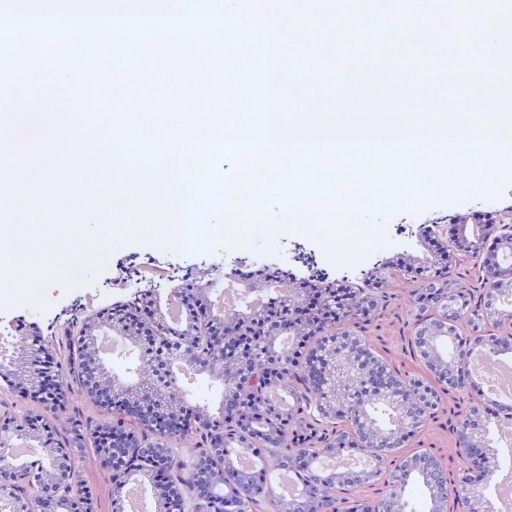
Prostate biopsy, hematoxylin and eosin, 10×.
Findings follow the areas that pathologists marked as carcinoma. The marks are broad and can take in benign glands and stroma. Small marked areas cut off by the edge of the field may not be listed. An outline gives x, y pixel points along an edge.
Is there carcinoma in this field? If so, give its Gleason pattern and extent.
Yes: adenocarcinoma, Gleason pattern 3.
Pattern 3 in nearly all of the tissue.
Pattern 3:
(511, 187) (402, 216) (413, 247) (357, 274) (294, 238) (288, 264) (113, 267) (112, 301) (0, 314) (0, 511) (418, 511) (411, 481) (426, 511) (511, 511)